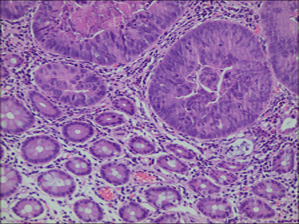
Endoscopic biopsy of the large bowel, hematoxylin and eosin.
Diagnosis: adenocarcinoma.